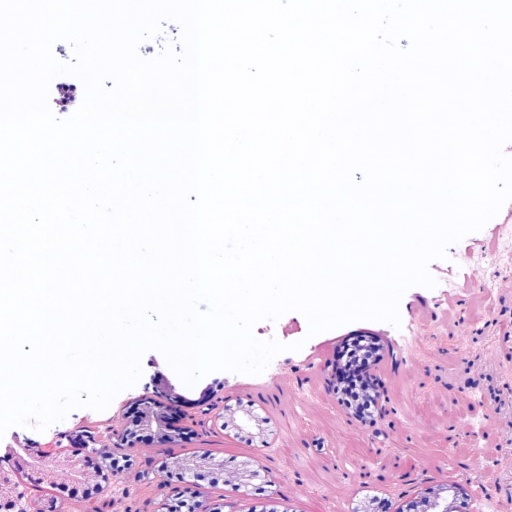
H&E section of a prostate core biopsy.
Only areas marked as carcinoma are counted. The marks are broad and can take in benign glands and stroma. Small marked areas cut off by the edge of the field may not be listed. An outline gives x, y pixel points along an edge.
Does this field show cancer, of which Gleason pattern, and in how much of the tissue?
Yes: adenocarcinoma of the prostate, Gleason pattern 3.
Pattern 3 in about 65% of the tissue.
Pattern 3:
482,510 455,474 409,492 384,484 381,464 407,408 404,364 384,332 339,332 283,358 264,380 220,382 194,399 148,376 107,416 88,414 0,457 0,511